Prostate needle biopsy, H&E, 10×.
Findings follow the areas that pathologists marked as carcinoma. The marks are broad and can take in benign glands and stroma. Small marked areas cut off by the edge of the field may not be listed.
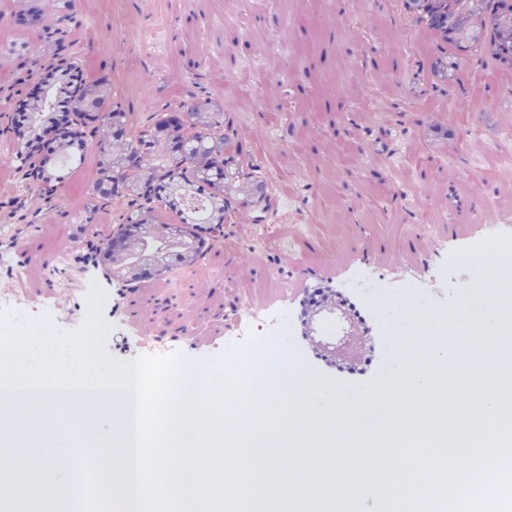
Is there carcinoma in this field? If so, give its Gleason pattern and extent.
Yes: adenocarcinoma, Gleason pattern 4.
Pattern 4 in about 30% of the tissue.
No cribriform glands.